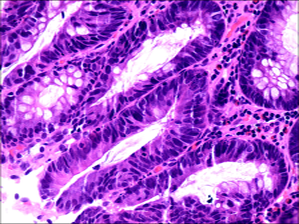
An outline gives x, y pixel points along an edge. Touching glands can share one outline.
Colorectal mucosa, biopsy, H&E.
Diagnosis: low-grade intraepithelial neoplasia.
Glands:
0,89 106,39 123,18 118,0 0,0
218,6 211,0 166,0 154,17 132,27 106,53 54,67 0,98 0,147 26,146 51,131 76,132 112,118 159,80 220,45
205,72 193,70 163,83 110,127 71,144 41,181 47,207 75,212 110,189 137,180 198,138 207,122
287,174 271,144 208,139 121,194 112,210 88,208 75,223 256,223
266,0 238,58 238,79 251,101 289,110 298,106 298,2
298,202 295,202 289,210 283,212 280,218 280,223 298,223
298,120 293,126 289,136 290,155 294,165 298,168